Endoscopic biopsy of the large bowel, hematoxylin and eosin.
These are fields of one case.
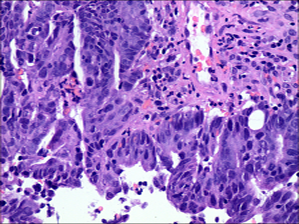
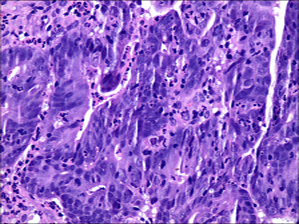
Diagnosis: colorectal adenocarcinoma.